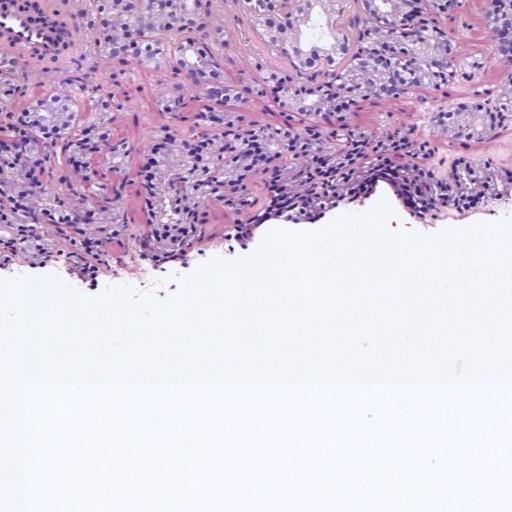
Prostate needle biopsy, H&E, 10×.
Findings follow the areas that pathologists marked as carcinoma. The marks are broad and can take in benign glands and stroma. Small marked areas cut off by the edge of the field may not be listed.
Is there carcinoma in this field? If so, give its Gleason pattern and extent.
Yes: prostatic adenocarcinoma, Gleason pattern 4.
Pattern 4 in nearly all of the tissue.